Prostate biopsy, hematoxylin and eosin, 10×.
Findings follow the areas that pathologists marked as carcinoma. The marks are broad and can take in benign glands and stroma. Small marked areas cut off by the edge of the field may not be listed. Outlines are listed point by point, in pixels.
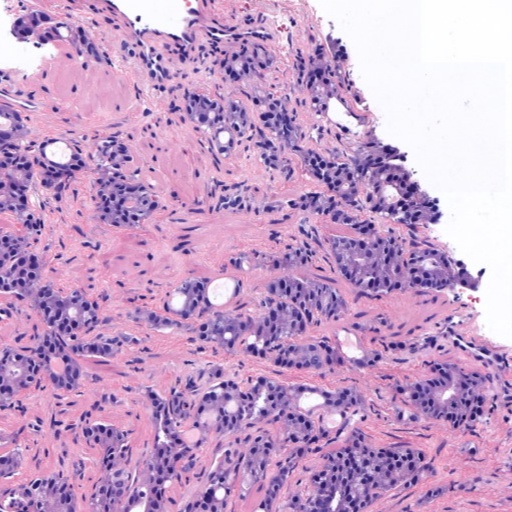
Diagnosis: prostatic adenocarcinoma
Gleason pattern 4: about 85% of the tissue
No cribriform glands.
Pattern 4:
320,39 223,41 209,92 142,138 49,134 0,98 0,511 511,511 495,374 370,324 475,277 326,116